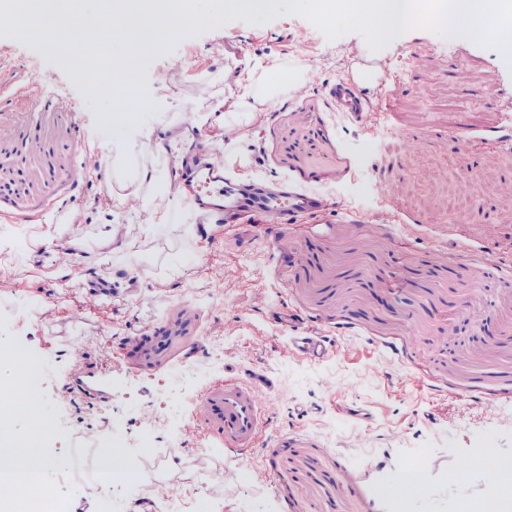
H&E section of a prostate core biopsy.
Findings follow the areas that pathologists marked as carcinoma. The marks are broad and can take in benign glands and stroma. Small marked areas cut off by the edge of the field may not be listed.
Benign prostatic tissue; no carcinoma.